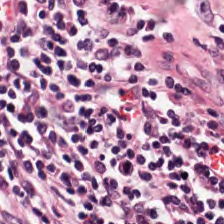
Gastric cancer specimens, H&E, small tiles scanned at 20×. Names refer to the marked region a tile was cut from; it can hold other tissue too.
Tissue class: lymphocyte aggregate.
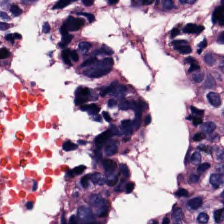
Tissue class: tumor epithelium.
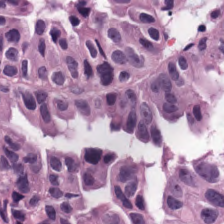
Tissue class: tumor epithelium.
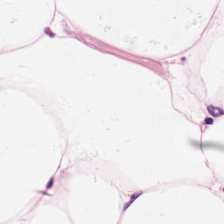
Tissue class: adipose tissue.
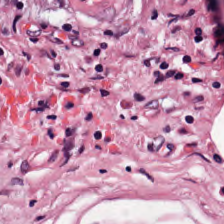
Tissue class: stroma.
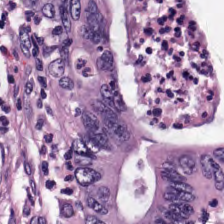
Tissue class: tumor epithelium.
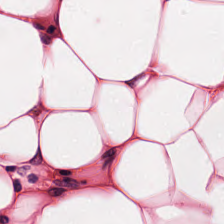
Tissue class: adipose tissue.
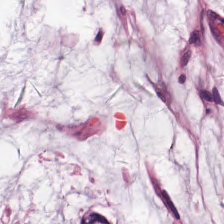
Tissue class: mucin.